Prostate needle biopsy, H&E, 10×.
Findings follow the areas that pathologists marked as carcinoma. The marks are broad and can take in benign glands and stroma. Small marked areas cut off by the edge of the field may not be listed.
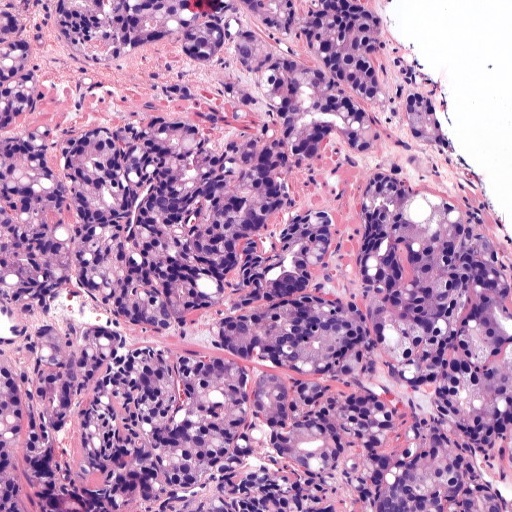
Prostatic adenocarcinoma, Gleason pattern 4 in about 60% of the tissue.